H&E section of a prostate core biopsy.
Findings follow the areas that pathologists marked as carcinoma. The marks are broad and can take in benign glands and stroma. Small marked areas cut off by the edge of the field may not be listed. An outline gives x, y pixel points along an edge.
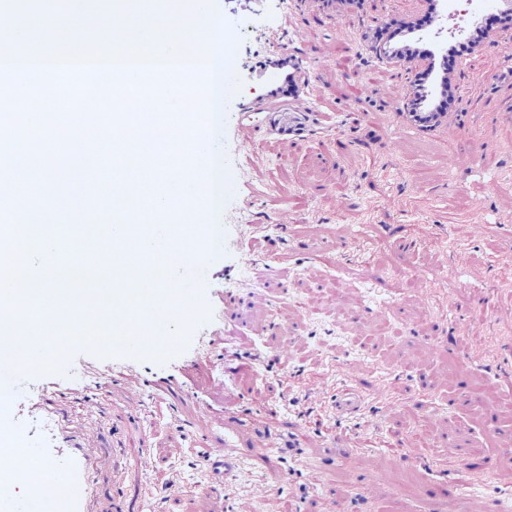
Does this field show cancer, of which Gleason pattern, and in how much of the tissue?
No carcinoma. Benign prostate.